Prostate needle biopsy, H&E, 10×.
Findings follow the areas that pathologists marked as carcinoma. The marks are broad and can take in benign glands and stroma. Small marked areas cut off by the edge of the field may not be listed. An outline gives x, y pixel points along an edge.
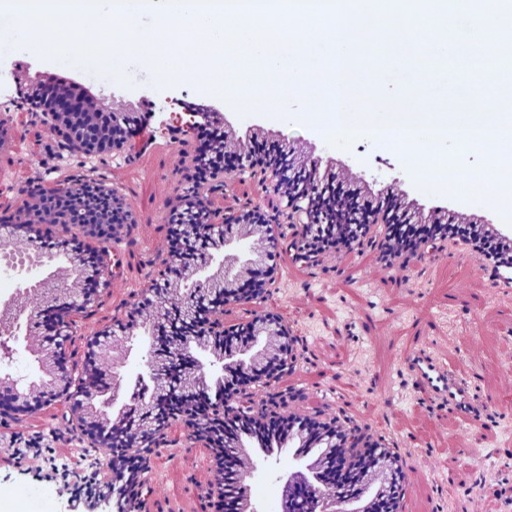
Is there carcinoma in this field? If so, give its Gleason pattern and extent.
Benign prostatic tissue; no carcinoma.